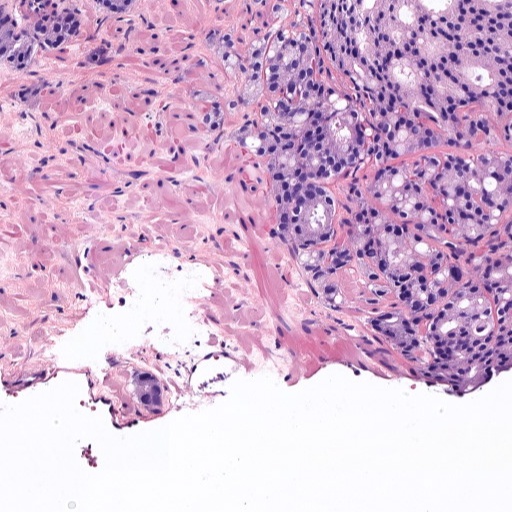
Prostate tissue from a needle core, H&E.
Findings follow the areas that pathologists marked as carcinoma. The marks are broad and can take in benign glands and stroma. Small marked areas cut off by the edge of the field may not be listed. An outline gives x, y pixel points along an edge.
Adenocarcinoma, Gleason pattern 4 in about 40% of the tissue.
There is a cribriform component.
Pattern 4:
(188, 101) (209, 133) (246, 112) (234, 148) (268, 182) (276, 242) (313, 253) (335, 229) (329, 187) (369, 155) (384, 170) (447, 145) (462, 150) (470, 129) (460, 117) (474, 103) (492, 105) (497, 123) (511, 118) (511, 0) (247, 0) (275, 32) (207, 31) (203, 53) (228, 85)
(511, 150) (391, 169) (343, 214) (337, 248) (363, 337) (427, 390) (455, 394) (511, 372)